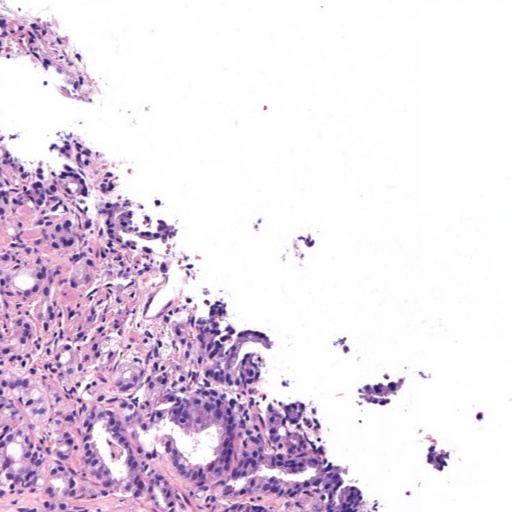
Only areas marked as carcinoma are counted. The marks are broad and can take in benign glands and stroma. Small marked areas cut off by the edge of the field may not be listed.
Prostate needle biopsy, H&E, 10×.
Adenocarcinoma of the prostate, Gleason pattern 4 in about 25% of the tissue.
No cribriform glands.